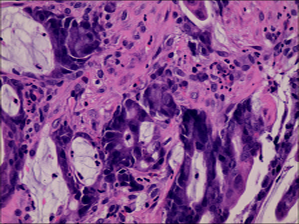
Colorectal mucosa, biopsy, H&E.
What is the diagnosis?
Adenocarcinoma.